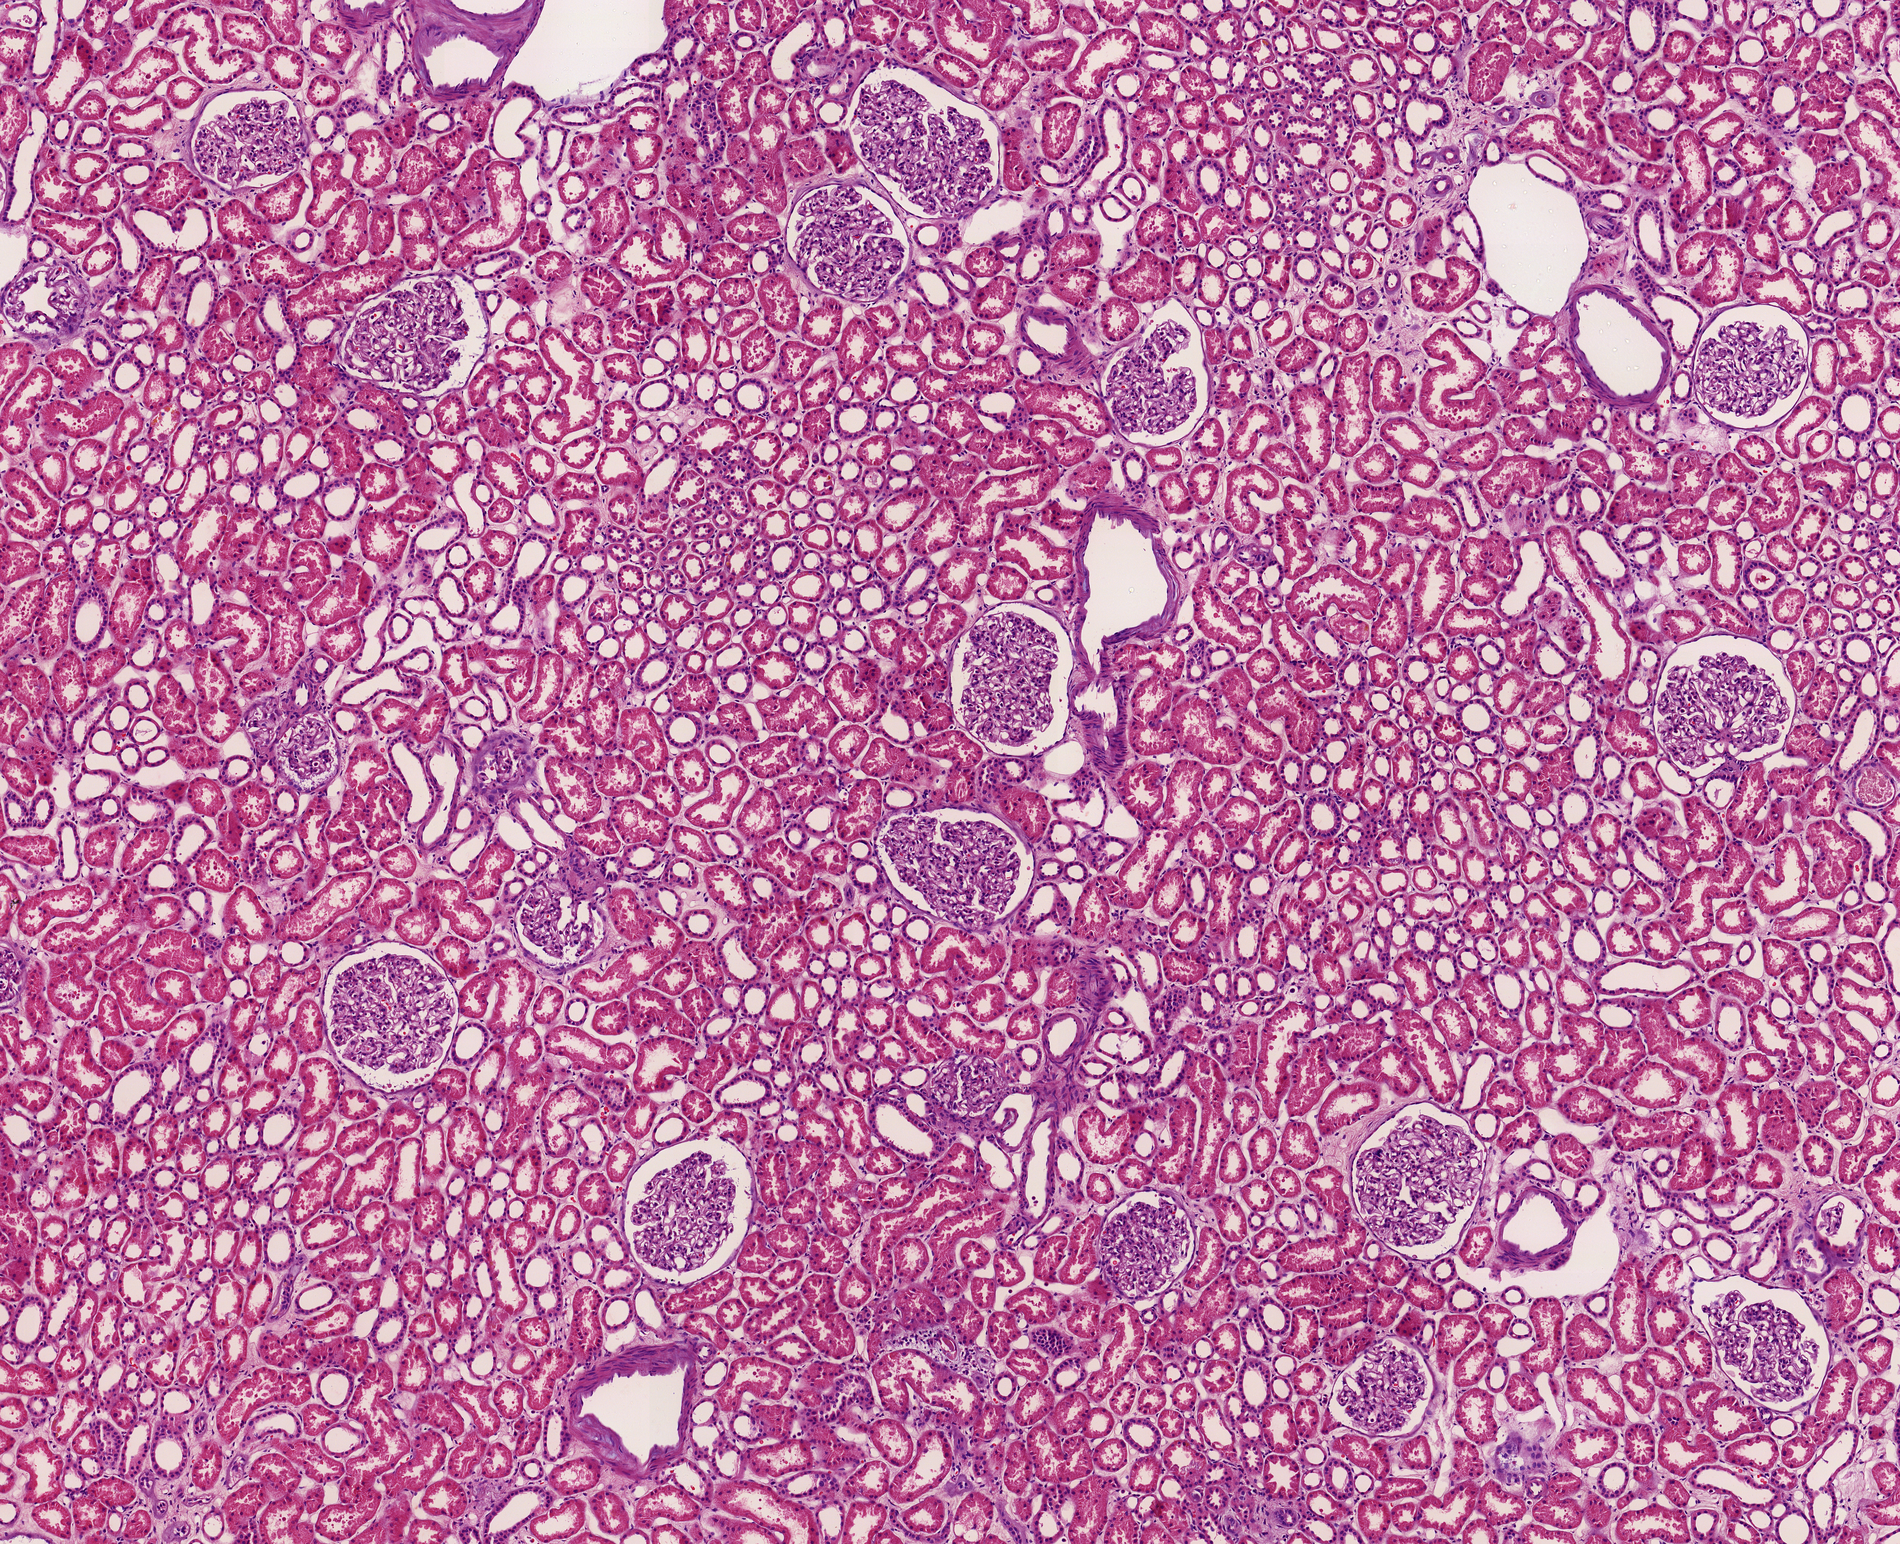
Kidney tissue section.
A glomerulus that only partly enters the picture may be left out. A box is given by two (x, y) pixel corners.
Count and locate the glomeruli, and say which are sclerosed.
19 glomeruli, none sclerosed.
Normal:
- (2, 256)-(90, 344)
- (187, 79)-(310, 198)
- (243, 699)-(337, 792)
- (314, 938)-(460, 1098)
- (335, 268)-(490, 400)
- (510, 877)-(609, 973)
- (621, 1127)-(760, 1287)
- (781, 182)-(911, 310)
- (847, 57)-(1012, 224)
- (872, 800)-(1044, 933)
- (930, 1053)-(1004, 1113)
- (945, 596)-(1079, 761)
- (1096, 1188)-(1195, 1300)
- (1098, 294)-(1218, 449)
- (1332, 1332)-(1435, 1440)
- (1344, 1097)-(1486, 1269)
- (1648, 629)-(1800, 779)
- (1691, 301)-(1817, 439)
- (1695, 1269)-(1839, 1416)